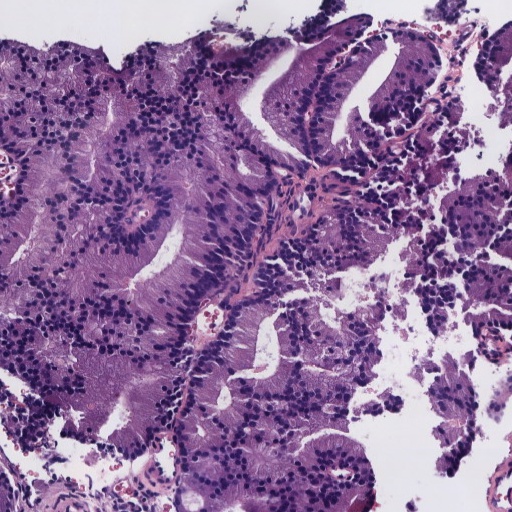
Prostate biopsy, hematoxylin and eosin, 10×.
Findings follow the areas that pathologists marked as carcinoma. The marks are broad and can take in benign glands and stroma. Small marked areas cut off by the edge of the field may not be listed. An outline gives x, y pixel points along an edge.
Adenocarcinoma, Gleason pattern 4 in about 75% of the tissue.
There is a cribriform component.
Pattern 4:
(439, 38) (344, 13) (101, 64) (0, 46) (0, 438) (22, 456) (0, 511) (67, 459) (140, 449) (179, 511) (370, 507) (340, 437) (370, 346) (337, 293) (410, 240)